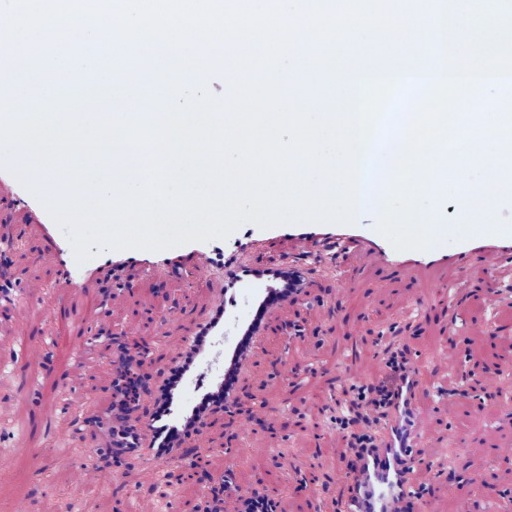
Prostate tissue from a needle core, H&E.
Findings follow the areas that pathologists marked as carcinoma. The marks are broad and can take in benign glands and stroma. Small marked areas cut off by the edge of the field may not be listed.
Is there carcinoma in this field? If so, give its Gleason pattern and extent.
No carcinoma. Benign prostate.